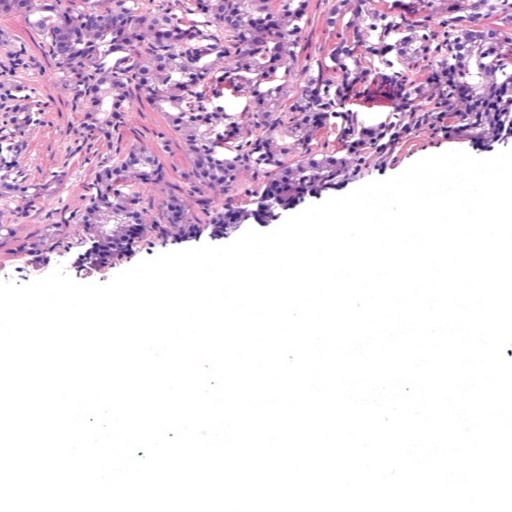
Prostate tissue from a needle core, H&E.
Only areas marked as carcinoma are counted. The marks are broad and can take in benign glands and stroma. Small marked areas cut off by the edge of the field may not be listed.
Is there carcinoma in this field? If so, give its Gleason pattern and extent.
Yes: prostatic adenocarcinoma, Gleason pattern 4.
Pattern 4 in about 30% of the tissue.